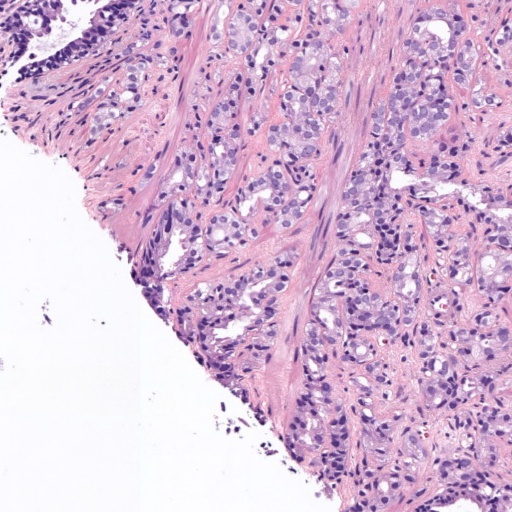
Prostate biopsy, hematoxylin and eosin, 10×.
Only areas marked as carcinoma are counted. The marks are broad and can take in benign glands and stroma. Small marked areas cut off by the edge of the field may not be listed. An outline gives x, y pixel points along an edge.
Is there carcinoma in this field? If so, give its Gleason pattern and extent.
Yes: adenocarcinoma of the prostate, Gleason pattern 4.
Pattern 4 in about 90% of the tissue.
Cribriform pattern: absent.
Pattern 4:
173,0 54,142 137,291 335,511 511,486 511,0